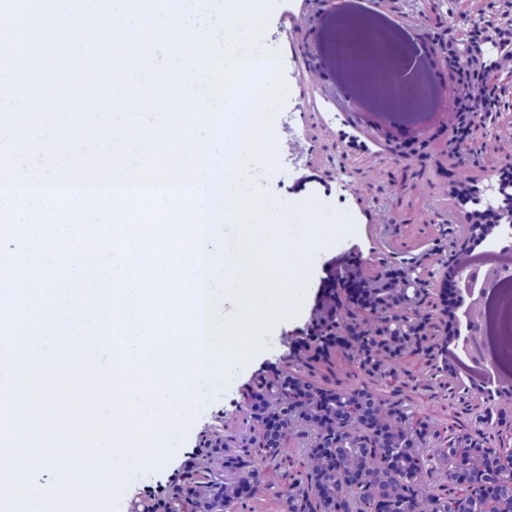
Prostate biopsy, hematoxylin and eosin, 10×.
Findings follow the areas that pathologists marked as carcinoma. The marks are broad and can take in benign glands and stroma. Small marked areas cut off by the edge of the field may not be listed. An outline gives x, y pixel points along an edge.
Adenocarcinoma, Gleason pattern 4 in about 35% of the tissue.
Pattern 4:
138,509 511,511 511,438 342,363 284,356 234,390